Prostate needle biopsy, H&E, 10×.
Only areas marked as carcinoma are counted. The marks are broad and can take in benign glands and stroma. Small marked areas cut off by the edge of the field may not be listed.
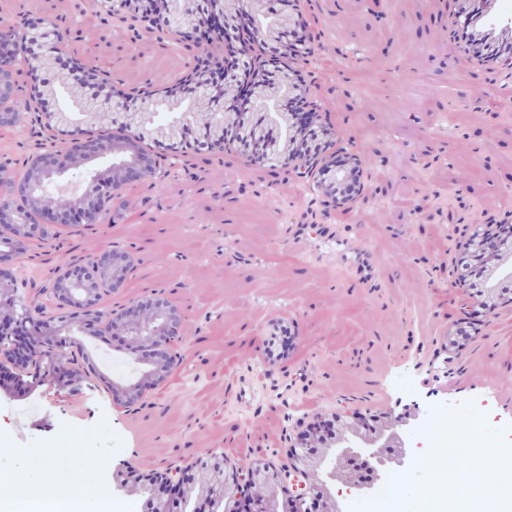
Adenocarcinoma of the prostate, Gleason pattern 3 in about 15% of the tissue.